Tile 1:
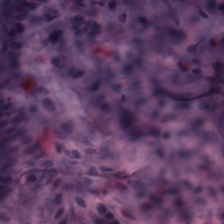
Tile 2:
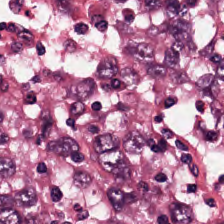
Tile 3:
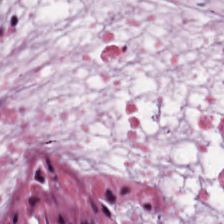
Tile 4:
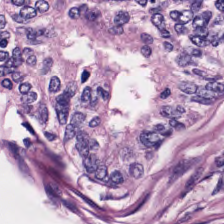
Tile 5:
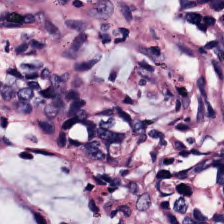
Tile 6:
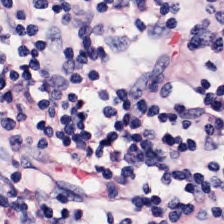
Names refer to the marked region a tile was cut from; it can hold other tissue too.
Stomach tissue of gastric cancer patients, hematoxylin and eosin.
Tile 1: tumor epithelium.
Tile 2: tumor epithelium.
Tile 3: mucus.
Tile 4: tumor epithelium.
Tile 5: tumor epithelium.
Tile 6: lymphocyte aggregate.